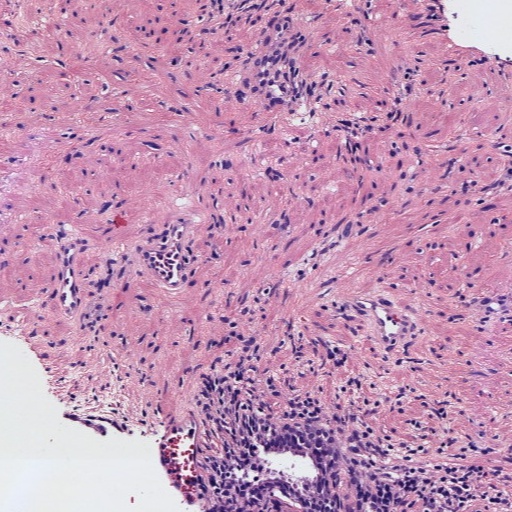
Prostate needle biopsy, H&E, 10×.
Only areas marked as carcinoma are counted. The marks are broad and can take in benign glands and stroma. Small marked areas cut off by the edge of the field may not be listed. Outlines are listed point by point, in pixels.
No carcinoma. Benign prostate.